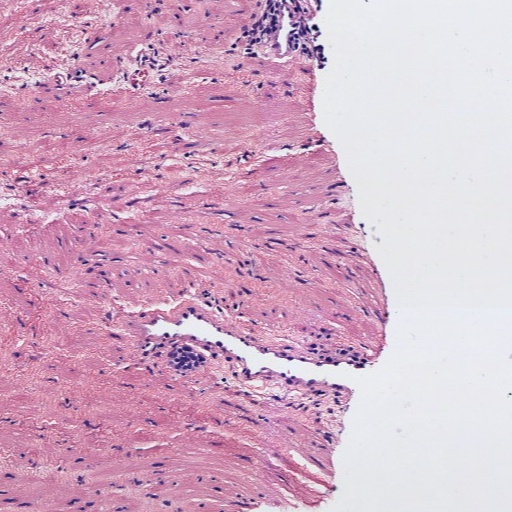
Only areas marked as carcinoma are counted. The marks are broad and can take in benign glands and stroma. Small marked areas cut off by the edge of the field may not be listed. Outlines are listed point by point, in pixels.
Prostate biopsy, hematoxylin and eosin, 10×.
Benign prostatic tissue; no carcinoma.